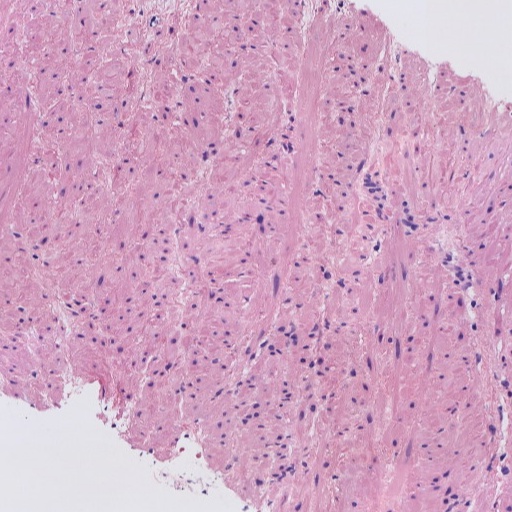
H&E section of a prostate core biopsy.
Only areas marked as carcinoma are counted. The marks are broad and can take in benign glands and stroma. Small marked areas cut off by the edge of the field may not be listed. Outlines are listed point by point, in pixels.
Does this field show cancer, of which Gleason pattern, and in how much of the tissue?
Benign prostatic tissue; no carcinoma.